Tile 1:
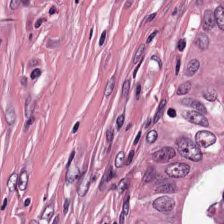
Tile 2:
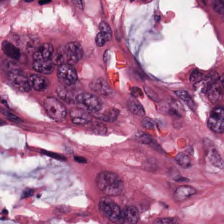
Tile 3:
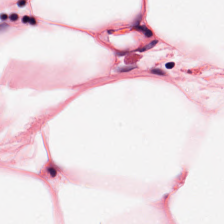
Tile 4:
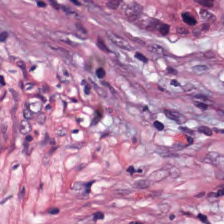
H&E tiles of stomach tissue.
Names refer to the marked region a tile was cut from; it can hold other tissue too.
Tile 1: stroma.
Tile 2: tumor epithelium.
Tile 3: adipose tissue.
Tile 4: stroma.